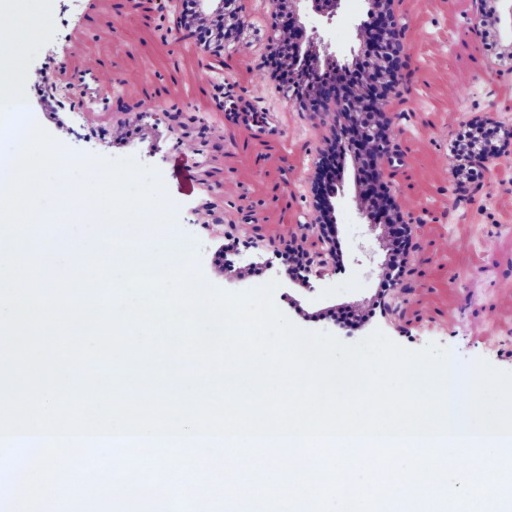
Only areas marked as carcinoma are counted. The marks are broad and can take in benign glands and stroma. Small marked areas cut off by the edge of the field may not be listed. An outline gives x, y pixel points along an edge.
Prostate biopsy, hematoxylin and eosin, 10×.
No carcinoma. Benign prostate.